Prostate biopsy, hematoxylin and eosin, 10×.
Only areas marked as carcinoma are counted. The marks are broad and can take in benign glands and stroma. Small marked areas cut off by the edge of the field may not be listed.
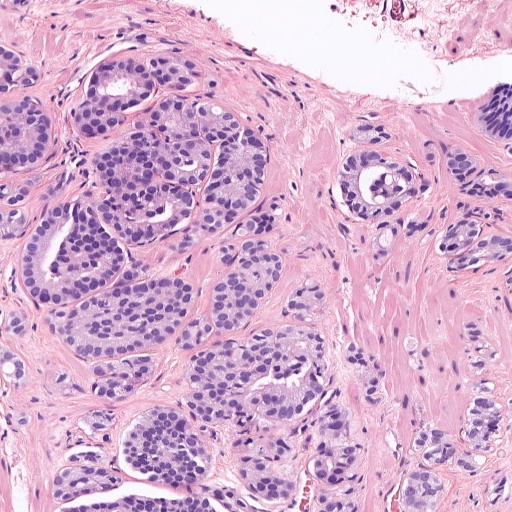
Adenocarcinoma of the prostate, Gleason pattern 4 in about 50% of the tissue.
Cribriform pattern: absent.